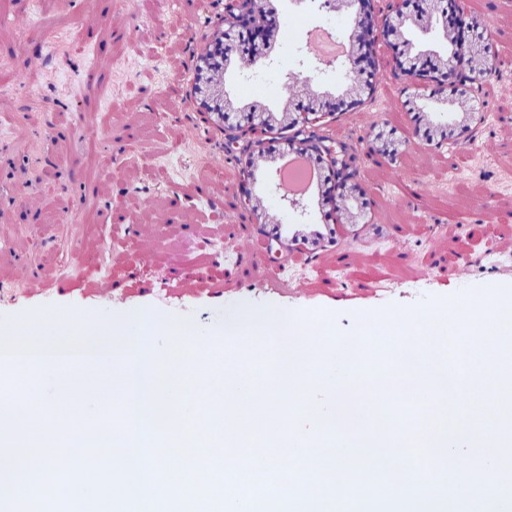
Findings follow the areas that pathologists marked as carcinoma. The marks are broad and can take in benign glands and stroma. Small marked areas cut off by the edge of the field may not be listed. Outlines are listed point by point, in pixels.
Prostate tissue from a needle core, H&E.
No carcinoma. Benign prostate.